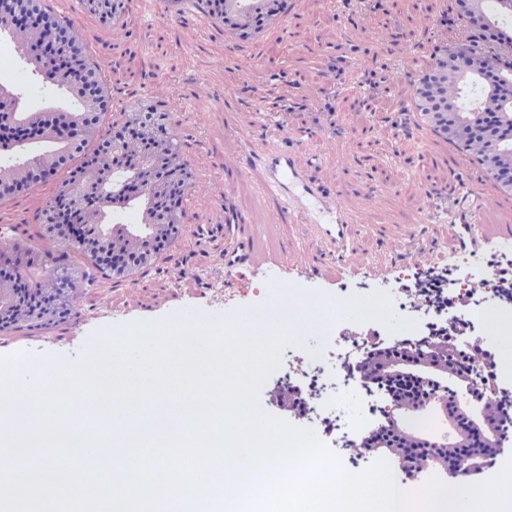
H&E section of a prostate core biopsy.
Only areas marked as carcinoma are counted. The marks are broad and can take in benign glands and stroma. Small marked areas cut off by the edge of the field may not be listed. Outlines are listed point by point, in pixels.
Adenocarcinoma, Gleason pattern 4 in about 35% of the tissue.
Pattern 4:
293,0 0,0 0,35 67,94 25,109 0,80 0,153 12,154 0,163 0,334 69,334 85,317 81,262 126,280 174,244 191,167 157,122 159,93 200,29 264,31
458,0 420,47 420,99 444,144 511,190 511,27 501,24 511,0